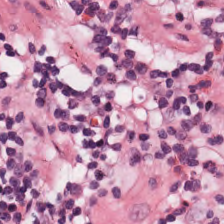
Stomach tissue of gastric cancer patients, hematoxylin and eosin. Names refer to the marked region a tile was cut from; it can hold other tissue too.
Lymphocyte aggregate.